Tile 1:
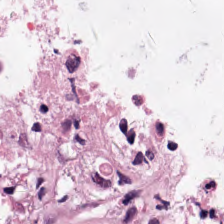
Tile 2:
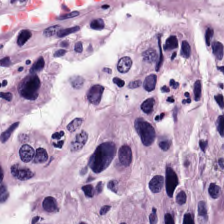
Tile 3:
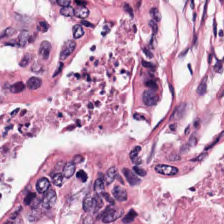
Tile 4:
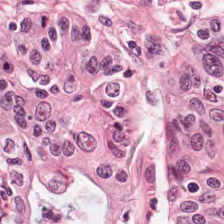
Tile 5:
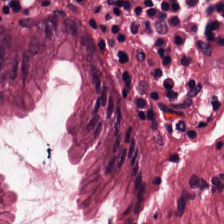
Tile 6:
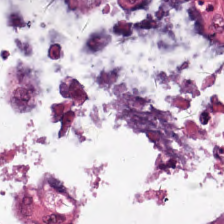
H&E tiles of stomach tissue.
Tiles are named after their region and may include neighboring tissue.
Tile 1: debris.
Tile 2: tumor epithelium.
Tile 3: tumor epithelium.
Tile 4: tumor epithelium.
Tile 5: normal gastric mucosa.
Tile 6: debris.